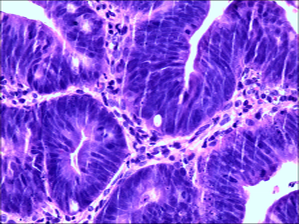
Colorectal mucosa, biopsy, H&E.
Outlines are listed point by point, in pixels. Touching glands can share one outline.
The findings are those of adenocarcinoma.
Tumor:
0,12 0,79 42,93 97,82 105,61 105,23 87,0 35,0 52,27
113,114 83,94 24,109 0,103 0,209 27,217 48,201 67,215 87,206 128,154
298,105 222,138 192,177 176,162 123,178 93,223 240,223 248,198 242,187 298,156
110,0 119,6 146,11 161,2 160,0
121,97 151,131 189,135 224,107 245,67 269,86 298,90 298,34 273,0 232,0 199,40 185,84 188,40 209,0 175,0 159,20 136,21
298,190 281,197 269,207 266,214 267,223 298,223